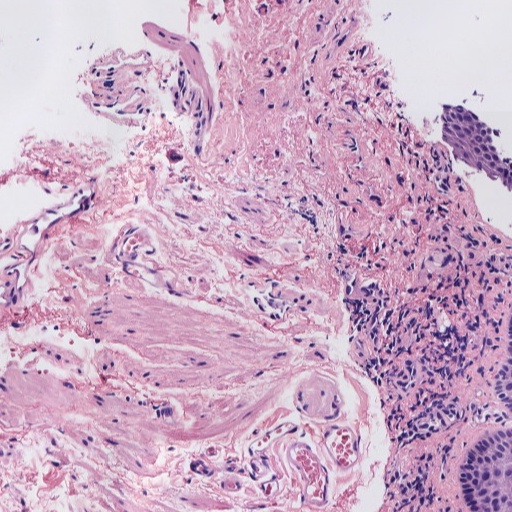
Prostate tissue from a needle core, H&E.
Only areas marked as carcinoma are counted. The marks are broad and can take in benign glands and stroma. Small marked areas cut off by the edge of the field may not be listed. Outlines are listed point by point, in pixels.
Benign prostatic tissue; no carcinoma.